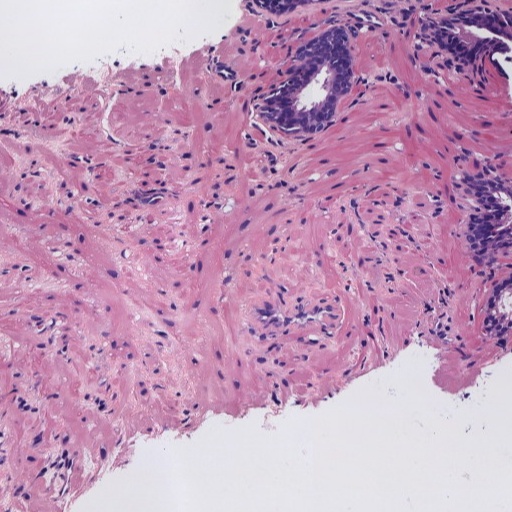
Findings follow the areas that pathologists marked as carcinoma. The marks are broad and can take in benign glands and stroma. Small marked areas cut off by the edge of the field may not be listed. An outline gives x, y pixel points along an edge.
H&E section of a prostate core biopsy.
Benign prostatic tissue; no carcinoma.